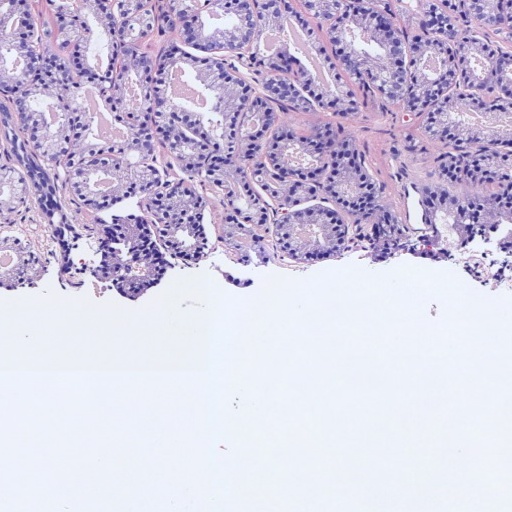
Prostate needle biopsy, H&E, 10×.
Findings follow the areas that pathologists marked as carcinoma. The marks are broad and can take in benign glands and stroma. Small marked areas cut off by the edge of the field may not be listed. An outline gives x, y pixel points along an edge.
Adenocarcinoma of the prostate, Gleason pattern 3 in nearly all of the tissue.
Pattern 3:
(0, 0) (0, 293) (134, 304) (169, 272) (243, 291) (347, 255) (511, 279) (511, 0)